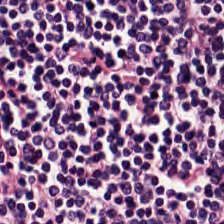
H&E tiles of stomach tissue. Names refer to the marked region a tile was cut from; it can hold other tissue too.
Tissue class: lymphocyte aggregate.